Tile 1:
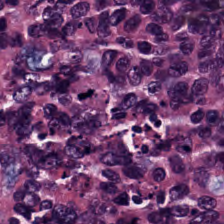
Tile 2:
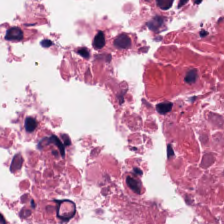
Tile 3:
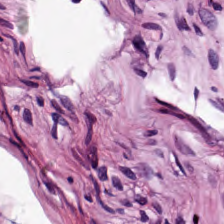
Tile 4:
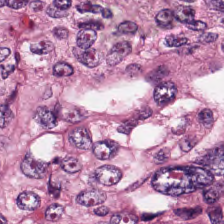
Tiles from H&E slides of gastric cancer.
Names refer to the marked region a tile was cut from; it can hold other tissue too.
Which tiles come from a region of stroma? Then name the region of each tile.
Tile 3.
Tile 1: tumor epithelium.
Tile 2: debris.
Tile 3: stroma.
Tile 4: tumor epithelium.